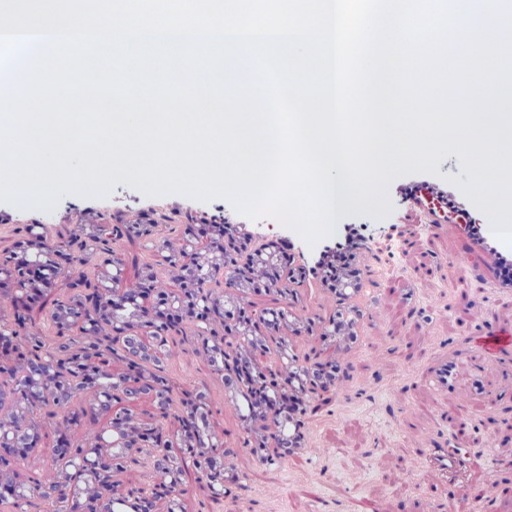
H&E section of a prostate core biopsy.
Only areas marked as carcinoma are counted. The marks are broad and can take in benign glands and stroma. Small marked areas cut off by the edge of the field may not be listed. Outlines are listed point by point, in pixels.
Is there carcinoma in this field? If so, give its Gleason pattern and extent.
Yes: adenocarcinoma, Gleason pattern 4.
Pattern 4 in about 60% of the tissue.
No cribriform glands.
Pattern 4:
367,248 315,287 285,250 198,221 1,235 0,511 196,511 245,490 250,461 300,464 393,311